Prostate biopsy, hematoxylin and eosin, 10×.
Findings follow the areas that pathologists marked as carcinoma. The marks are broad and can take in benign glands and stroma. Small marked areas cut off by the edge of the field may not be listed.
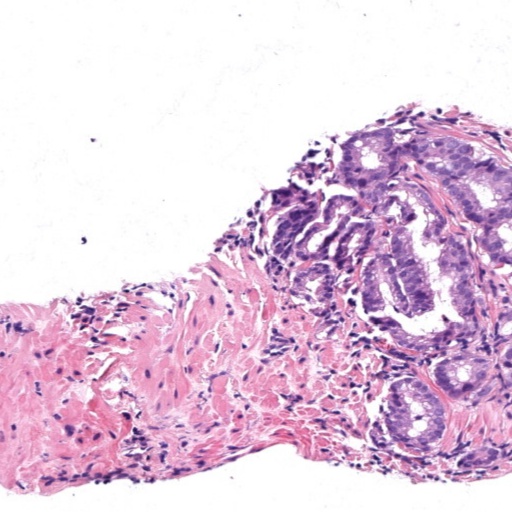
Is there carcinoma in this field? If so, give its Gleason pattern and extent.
Yes: adenocarcinoma of the prostate, Gleason pattern 3.
Pattern 3 in about 25% of the tissue.